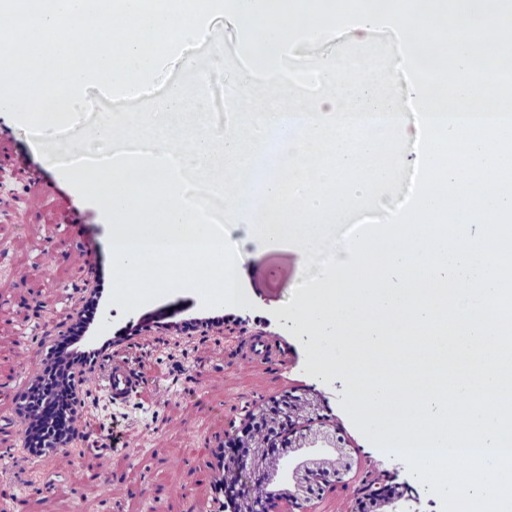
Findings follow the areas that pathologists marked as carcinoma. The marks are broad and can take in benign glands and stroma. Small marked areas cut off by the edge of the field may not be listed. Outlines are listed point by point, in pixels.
Prostate tissue from a needle core, H&E.
No carcinoma. Benign prostate.